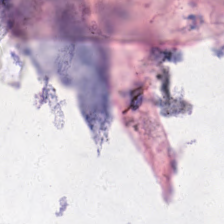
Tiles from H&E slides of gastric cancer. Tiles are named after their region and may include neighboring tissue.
Mucin.
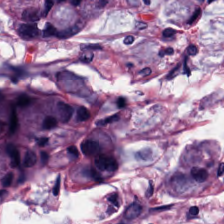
Tumor epithelium.
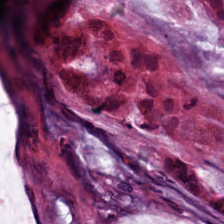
Tumor epithelium.
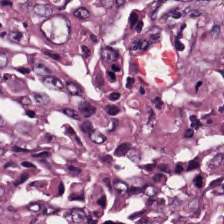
Tumor epithelium.